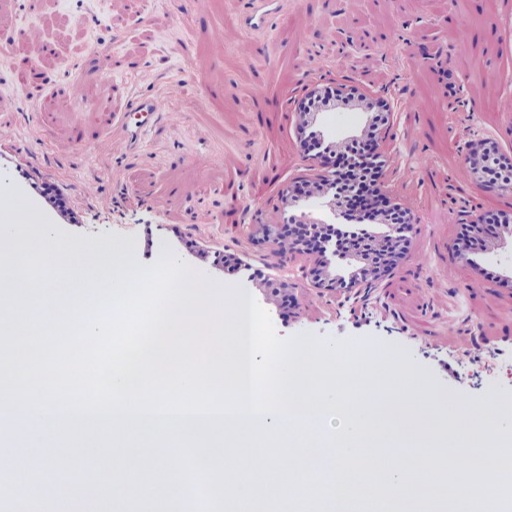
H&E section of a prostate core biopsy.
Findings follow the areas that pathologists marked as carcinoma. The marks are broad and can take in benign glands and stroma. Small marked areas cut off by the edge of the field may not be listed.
No carcinoma. Benign prostate.